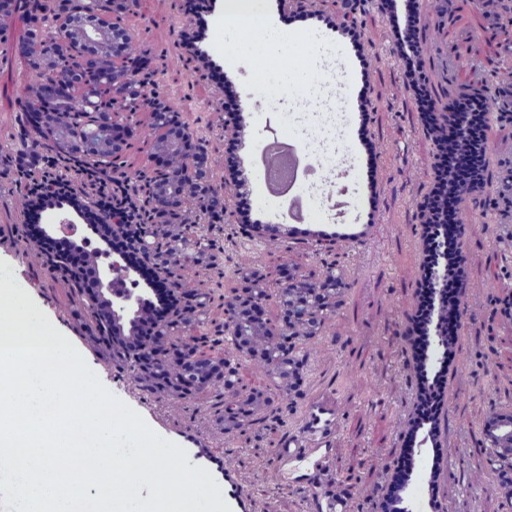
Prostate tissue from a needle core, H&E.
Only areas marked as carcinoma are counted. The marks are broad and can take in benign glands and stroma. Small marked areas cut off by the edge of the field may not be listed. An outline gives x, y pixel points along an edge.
Adenocarcinoma of the prostate, Gleason pattern 4 in about 30% of the tissue.
Cribriform pattern: absent.
Pattern 4:
0,0 0,224 33,184 76,184 139,237 226,358 283,402 314,395 354,308 354,281 335,268 229,260 214,141 166,100 146,47 152,0
511,406 493,410 484,427 485,455 499,497 498,511 511,511